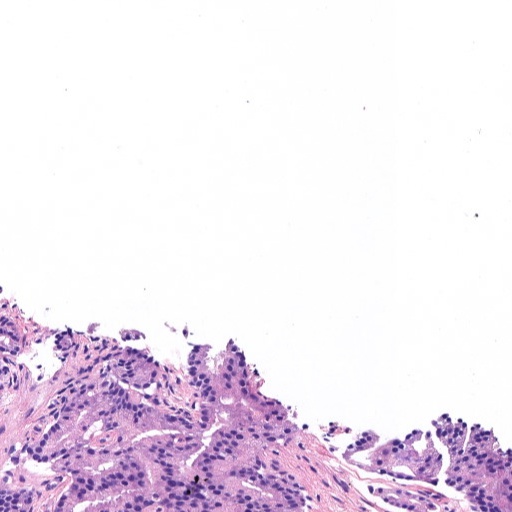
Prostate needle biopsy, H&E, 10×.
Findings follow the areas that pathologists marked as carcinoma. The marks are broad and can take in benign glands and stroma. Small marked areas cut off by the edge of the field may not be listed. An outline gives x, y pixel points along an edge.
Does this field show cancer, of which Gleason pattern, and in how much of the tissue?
Yes: adenocarcinoma, Gleason pattern 4.
Pattern 4 in about 80% of the tissue.
Cribriform pattern: absent.
Pattern 4:
(0, 324) (0, 511) (316, 511) (294, 440) (249, 369) (114, 357)
(362, 454) (364, 467) (460, 496) (471, 511) (511, 511) (511, 458) (485, 433) (413, 432) (381, 439)